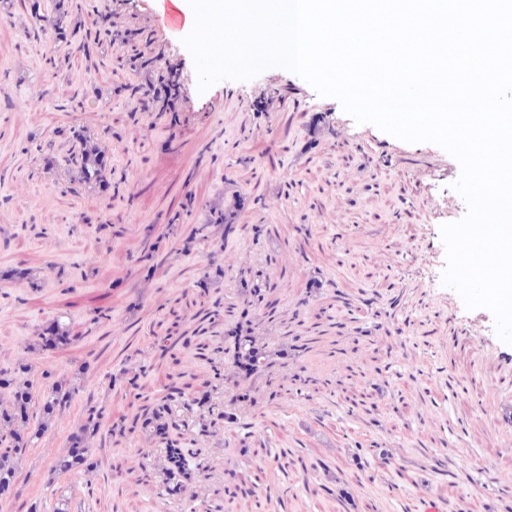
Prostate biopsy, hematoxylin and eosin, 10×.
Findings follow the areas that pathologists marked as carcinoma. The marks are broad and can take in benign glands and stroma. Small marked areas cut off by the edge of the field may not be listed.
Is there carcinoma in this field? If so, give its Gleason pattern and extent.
Yes: adenocarcinoma, Gleason pattern 5.
Pattern 5 in about 15% of the tissue.